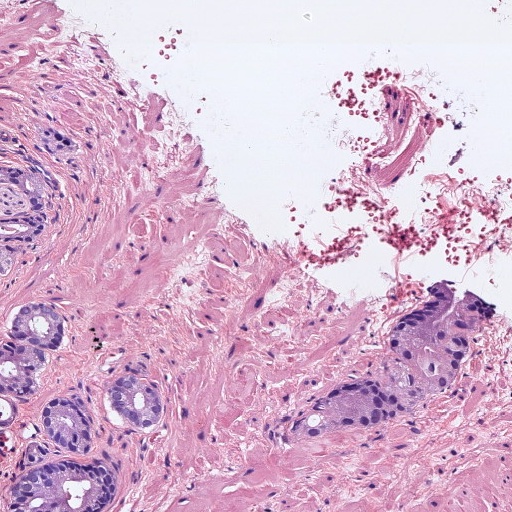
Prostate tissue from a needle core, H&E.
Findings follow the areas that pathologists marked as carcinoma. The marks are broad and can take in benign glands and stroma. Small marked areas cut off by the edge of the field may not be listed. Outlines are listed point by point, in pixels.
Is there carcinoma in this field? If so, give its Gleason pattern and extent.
Yes: adenocarcinoma, Gleason pattern 3.
Pattern 3 in about 10% of the tissue.
Pattern 3:
0,241 0,334 14,341 0,356 0,474 49,452 79,445 131,448 159,433 163,381 149,371 134,368 97,386 60,380 56,352 63,307 51,297 23,303 13,296 9,279 15,261